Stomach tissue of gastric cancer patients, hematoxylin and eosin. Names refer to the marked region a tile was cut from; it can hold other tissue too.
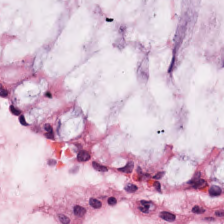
Tissue class: mucus.
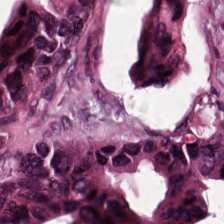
Tissue class: tumor epithelium.
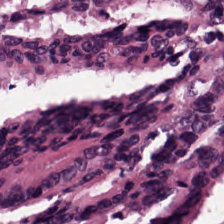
Tissue class: tumor epithelium.
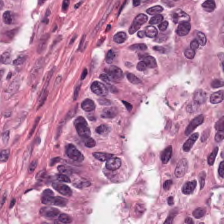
Tissue class: tumor epithelium.